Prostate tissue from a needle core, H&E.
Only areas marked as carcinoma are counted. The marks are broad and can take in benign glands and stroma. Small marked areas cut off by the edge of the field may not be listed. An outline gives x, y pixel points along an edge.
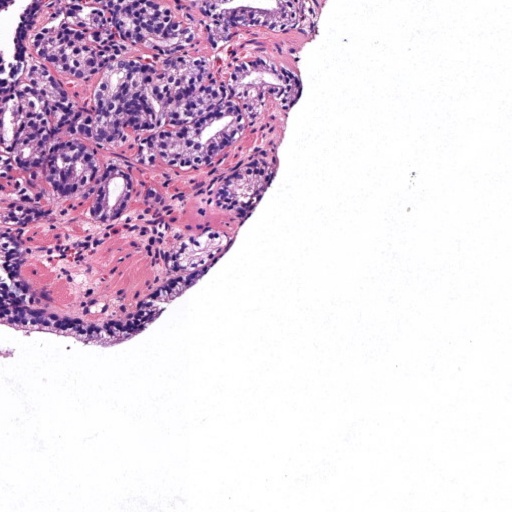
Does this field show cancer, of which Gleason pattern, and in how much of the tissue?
Yes: prostatic adenocarcinoma, Gleason pattern 4.
Pattern 4 in about 55% of the tissue.
Pattern 4:
(0, 201) (38, 207) (52, 193) (84, 201) (111, 148) (145, 170) (167, 163) (178, 176) (238, 157) (251, 137) (251, 114) (290, 106) (302, 86) (293, 70) (249, 50) (242, 30) (313, 34) (321, 29) (319, 5) (51, 0) (29, 36) (19, 92) (0, 97)